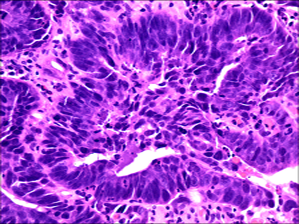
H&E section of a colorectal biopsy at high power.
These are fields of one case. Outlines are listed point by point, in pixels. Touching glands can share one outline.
Tumor in the picture above:
(0, 0) (0, 54) (28, 47) (40, 39) (49, 21) (49, 16) (34, 0)
(0, 77) (0, 223) (147, 223) (140, 202) (193, 185) (216, 202) (272, 206) (237, 168) (298, 165) (298, 48) (257, 7) (227, 9) (209, 28) (161, 15) (138, 26) (122, 0) (67, 0) (75, 96) (60, 97) (37, 161) (18, 141) (26, 82)
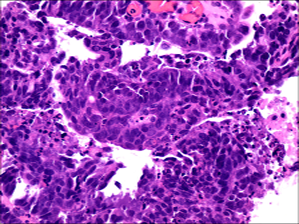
Tumor in the picture above:
(0, 0) (0, 223) (247, 223) (281, 170) (283, 145) (252, 106) (298, 75) (298, 0) (276, 0) (228, 62) (247, 33) (237, 0)
Diagnosis: adenocarcinoma.